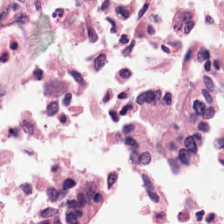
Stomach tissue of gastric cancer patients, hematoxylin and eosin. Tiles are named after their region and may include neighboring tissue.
Debris.
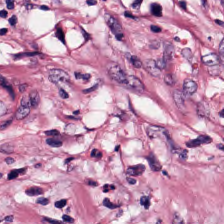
Stroma.
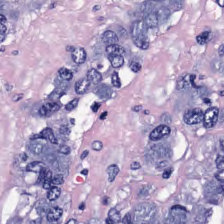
Tumor epithelium.
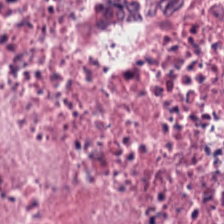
Debris.